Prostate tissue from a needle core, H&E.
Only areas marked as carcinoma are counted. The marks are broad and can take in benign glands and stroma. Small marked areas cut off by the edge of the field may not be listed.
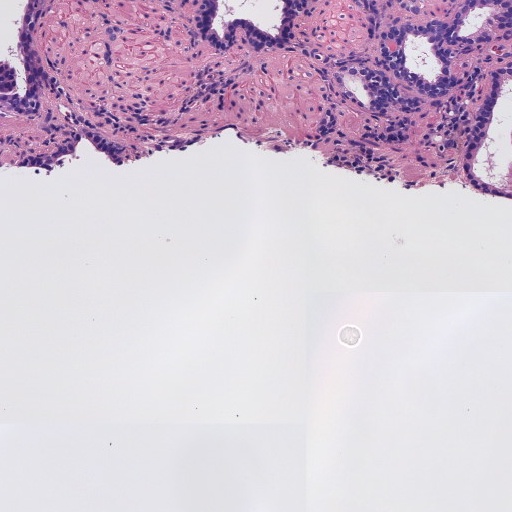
Benign prostatic tissue; no carcinoma.